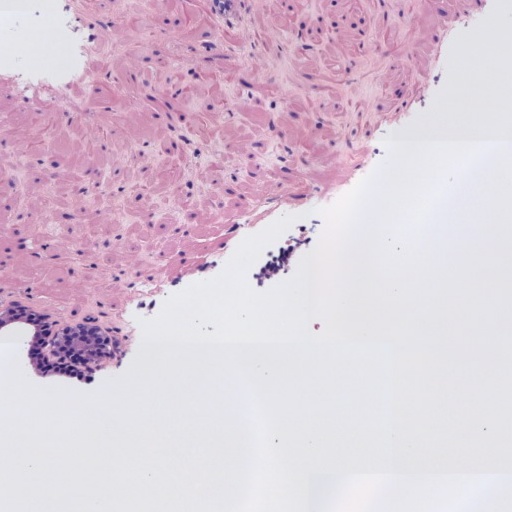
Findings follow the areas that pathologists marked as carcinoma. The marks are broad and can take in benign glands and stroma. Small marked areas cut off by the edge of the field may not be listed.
Prostate tissue from a needle core, H&E.
No carcinoma. Benign prostate.